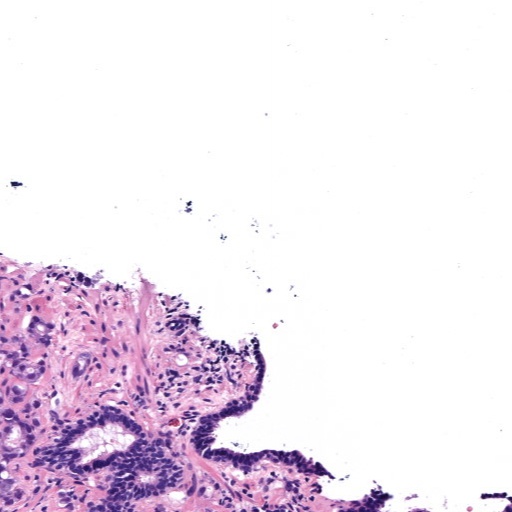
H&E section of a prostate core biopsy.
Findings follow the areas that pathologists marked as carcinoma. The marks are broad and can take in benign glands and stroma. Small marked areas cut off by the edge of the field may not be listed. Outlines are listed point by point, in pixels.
Diagnosis: prostatic adenocarcinoma
Gleason pattern 4: about 10% of the tissue
No cribriform glands.
Pattern 4:
2,348 0,349 0,511 9,510 11,503 19,497 21,491 14,477 21,454 36,445 36,426 22,408 26,395 36,384 45,380 49,364 47,360 32,358 15,349